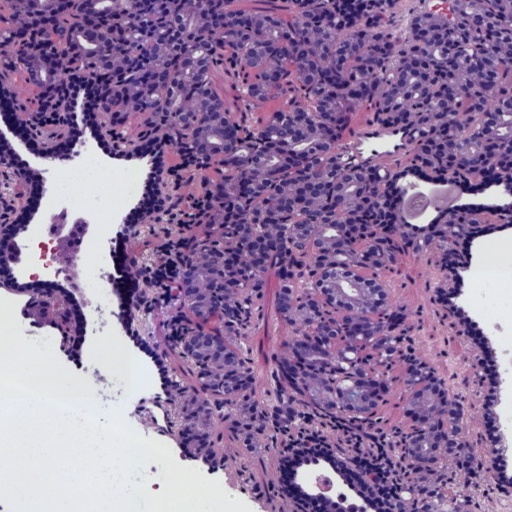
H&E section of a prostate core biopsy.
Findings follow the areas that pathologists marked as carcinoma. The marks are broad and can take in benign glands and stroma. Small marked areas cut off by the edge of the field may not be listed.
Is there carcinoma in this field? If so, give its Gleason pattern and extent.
Yes: adenocarcinoma, Gleason pattern 4.
Pattern 4 in about 70% of the tissue.
Cribriform pattern: absent.